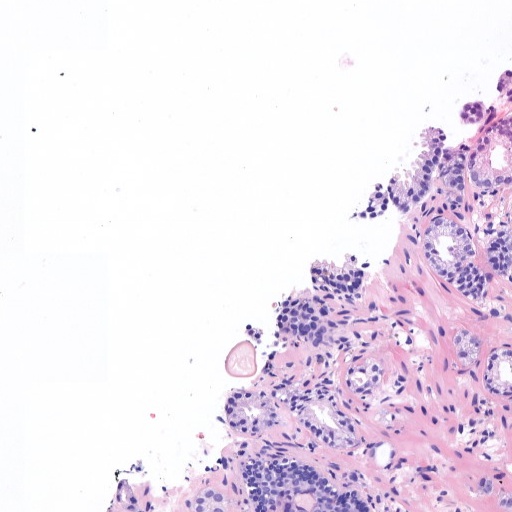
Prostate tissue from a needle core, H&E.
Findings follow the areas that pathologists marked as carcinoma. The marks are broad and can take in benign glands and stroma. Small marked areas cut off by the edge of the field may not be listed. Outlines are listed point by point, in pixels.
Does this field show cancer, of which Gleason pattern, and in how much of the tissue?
Yes: prostatic adenocarcinoma, Gleason pattern 3.
Pattern 3 in about 65% of the tissue.
Pattern 3:
511,85 451,144 382,259 370,300 375,348 350,352 330,378 231,385 220,412 231,437 258,442 289,427 450,511 511,511